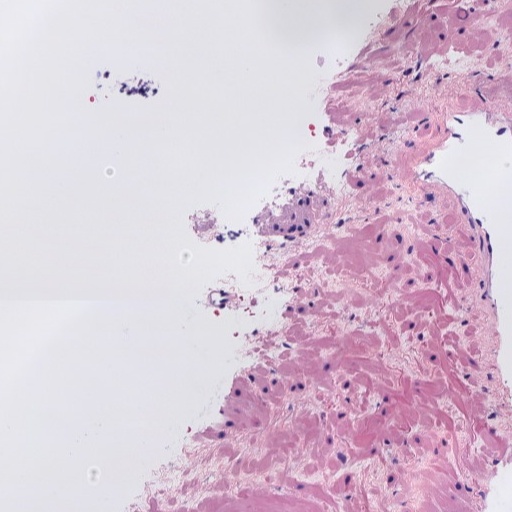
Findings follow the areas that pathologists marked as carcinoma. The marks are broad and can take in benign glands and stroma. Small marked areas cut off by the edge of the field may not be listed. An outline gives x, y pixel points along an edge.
Prostate tissue from a needle core, H&E.
Benign prostatic tissue; no carcinoma.